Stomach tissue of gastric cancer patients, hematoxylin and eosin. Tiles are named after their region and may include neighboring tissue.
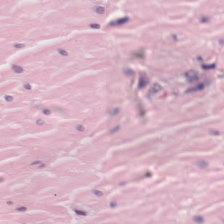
Tissue type: muscle.